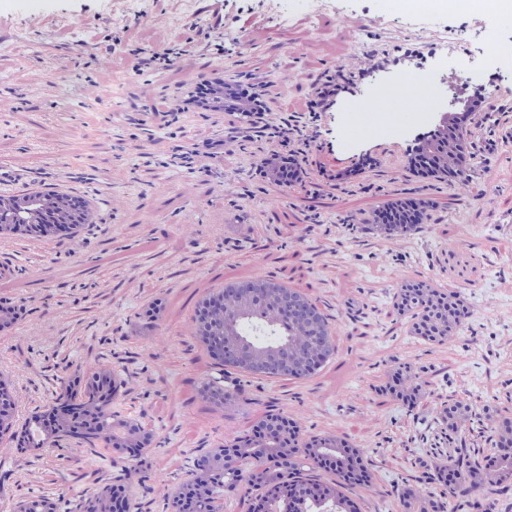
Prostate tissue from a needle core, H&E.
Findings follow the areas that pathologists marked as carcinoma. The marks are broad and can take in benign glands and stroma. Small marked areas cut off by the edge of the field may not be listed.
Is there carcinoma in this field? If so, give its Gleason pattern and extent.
Yes: prostatic adenocarcinoma, Gleason pattern 3.
Pattern 3 in about 40% of the tissue.